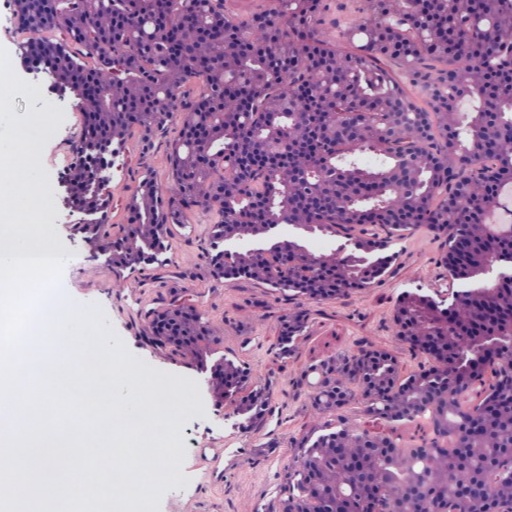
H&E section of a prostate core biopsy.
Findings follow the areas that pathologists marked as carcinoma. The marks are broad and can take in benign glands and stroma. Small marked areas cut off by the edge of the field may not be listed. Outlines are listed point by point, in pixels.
Diagnosis: prostatic adenocarcinoma
Gleason pattern 4: about 90% of the tissue
No cribriform glands.
Pattern 4:
(13, 0) (29, 68) (73, 95) (68, 215) (111, 277) (187, 275) (136, 332) (219, 413) (260, 329) (275, 355) (335, 304) (389, 315) (284, 395) (314, 430) (279, 511) (511, 511) (511, 0)